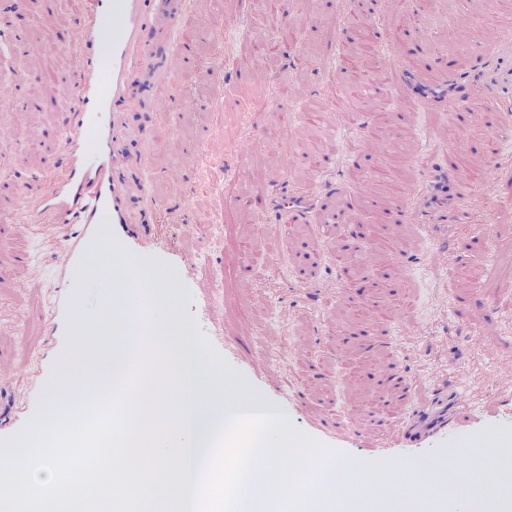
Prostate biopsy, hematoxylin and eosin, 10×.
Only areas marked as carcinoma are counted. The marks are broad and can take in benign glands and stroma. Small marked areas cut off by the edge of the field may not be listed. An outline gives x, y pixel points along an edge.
Benign prostatic tissue; no carcinoma.